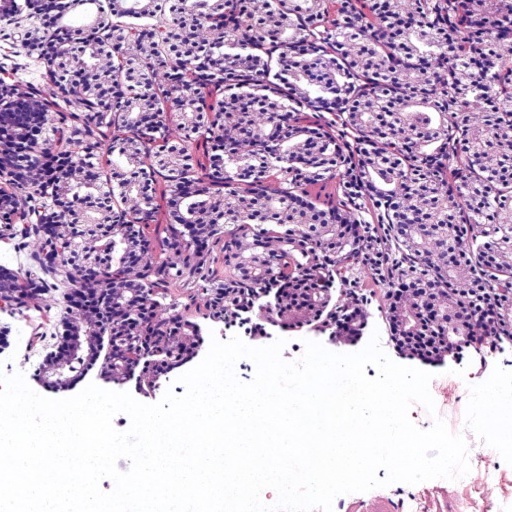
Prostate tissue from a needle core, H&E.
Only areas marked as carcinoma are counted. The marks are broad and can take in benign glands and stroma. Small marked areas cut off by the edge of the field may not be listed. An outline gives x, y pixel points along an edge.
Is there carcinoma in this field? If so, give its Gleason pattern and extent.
Yes: adenocarcinoma of the prostate, Gleason pattern 4.
Pattern 4 in about 75% of the tissue.
Pattern 4:
0,69 1,243 22,235 19,219 58,179 71,136 63,110 52,98
62,50 62,102 162,308 342,289 411,362 511,368 511,0 168,0